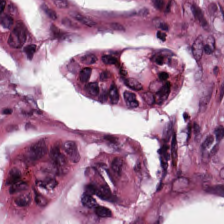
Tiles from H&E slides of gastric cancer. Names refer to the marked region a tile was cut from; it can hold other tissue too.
Tissue type: tumor epithelium.
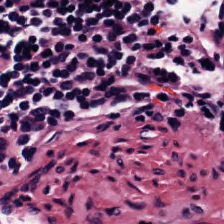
Tissue type: lymphocyte aggregate.
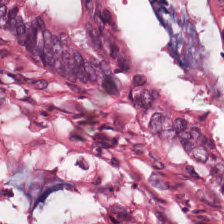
Tissue type: tumor epithelium.
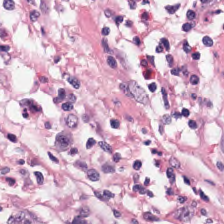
Tissue type: stroma.